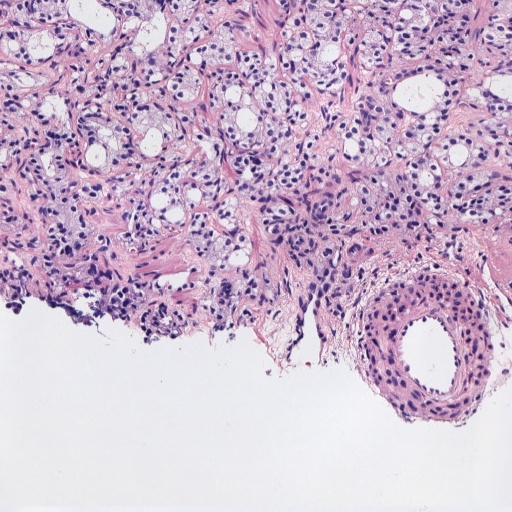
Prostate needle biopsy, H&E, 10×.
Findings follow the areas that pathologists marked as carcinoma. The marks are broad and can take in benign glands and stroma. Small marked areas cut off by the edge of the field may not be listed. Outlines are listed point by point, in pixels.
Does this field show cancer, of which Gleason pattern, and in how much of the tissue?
Yes: adenocarcinoma, Gleason pattern 4.
Pattern 4 in about 85% of the tissue.
Pattern 4:
0,0 0,276 138,302 162,256 177,315 266,310 317,340 411,290 511,286 511,0 93,0 108,27